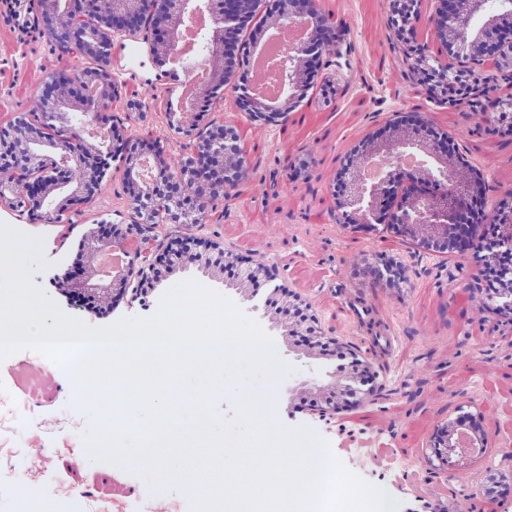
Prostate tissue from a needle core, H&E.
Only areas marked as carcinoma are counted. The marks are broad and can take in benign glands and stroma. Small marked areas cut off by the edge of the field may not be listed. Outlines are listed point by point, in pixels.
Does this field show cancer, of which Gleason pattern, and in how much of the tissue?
Yes: adenocarcinoma of the prostate, Gleason pattern 3.
Pattern 3 in about 55% of the tissue.
Pattern 3:
3,0 11,47 30,49 46,26 70,49 103,45 98,66 57,74 36,111 0,127 0,183 21,183 30,213 83,215 109,193 123,164 127,206 91,216 70,248 69,310 112,315 139,290 157,229 235,207 248,186 252,146 242,130 214,118 219,101 248,125 285,125 310,101 346,149 327,203 334,227 417,261 454,256 484,311 476,394 430,440 434,467 476,465 493,438 484,392 511,338 511,188 492,202 484,170 472,162 486,146 511,143 511,0 382,1 388,49 409,98 366,136 325,124 350,68 328,58 350,41 340,21 311,1